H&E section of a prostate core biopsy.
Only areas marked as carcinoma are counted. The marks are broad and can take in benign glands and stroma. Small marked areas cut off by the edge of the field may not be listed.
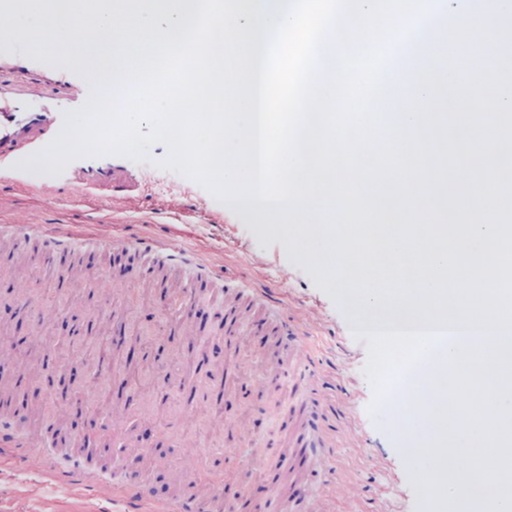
No carcinoma. Benign prostate.